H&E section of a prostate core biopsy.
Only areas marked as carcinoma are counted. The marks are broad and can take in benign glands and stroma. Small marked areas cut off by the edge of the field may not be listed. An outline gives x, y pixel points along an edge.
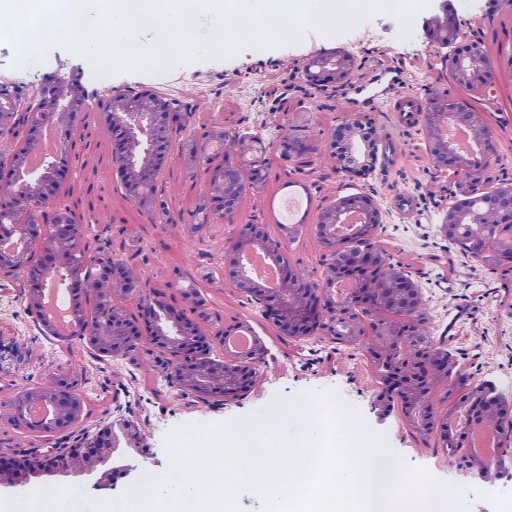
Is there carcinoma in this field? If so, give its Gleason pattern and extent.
Yes: adenocarcinoma, Gleason pattern 3.
Pattern 3 in about 90% of the tissue.
Pattern 3:
(511, 0) (418, 46) (0, 110) (0, 410) (51, 440) (114, 404) (341, 380) (511, 443)